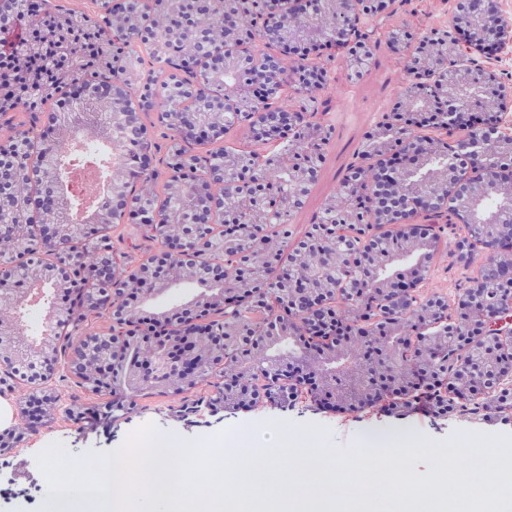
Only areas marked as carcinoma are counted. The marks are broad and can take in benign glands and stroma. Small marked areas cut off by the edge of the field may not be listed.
Prostate needle biopsy, H&E, 10×.
Prostatic adenocarcinoma, Gleason pattern 4 in nearly all of the tissue.